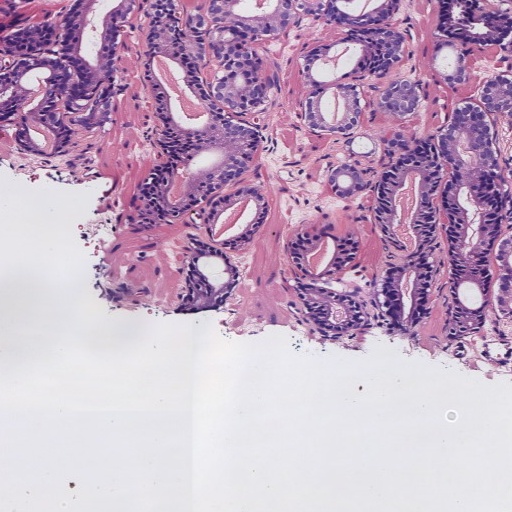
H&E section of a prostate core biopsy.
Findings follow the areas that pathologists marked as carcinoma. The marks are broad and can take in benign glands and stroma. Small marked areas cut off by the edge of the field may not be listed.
Diagnosis: adenocarcinoma of the prostate
Gleason pattern 3: nearly all of the tissue